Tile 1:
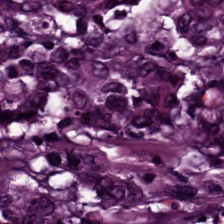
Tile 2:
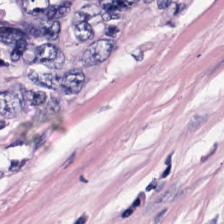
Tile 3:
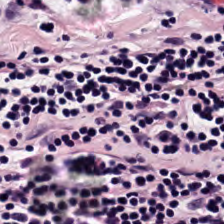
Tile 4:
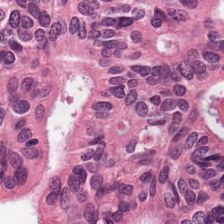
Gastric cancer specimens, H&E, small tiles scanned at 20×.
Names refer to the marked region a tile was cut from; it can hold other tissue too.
Tile 1: tumor epithelium.
Tile 2: stroma.
Tile 3: lymphocyte aggregate.
Tile 4: tumor epithelium.